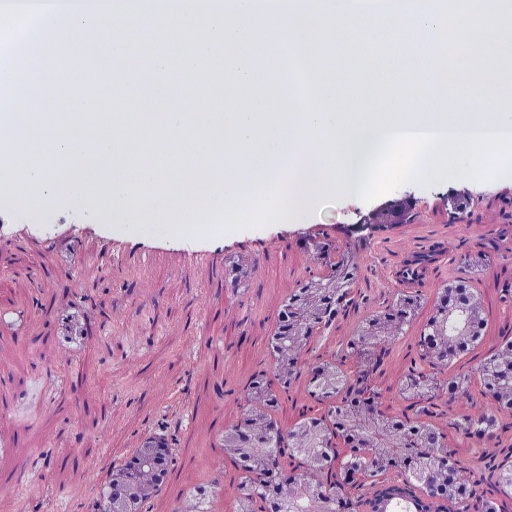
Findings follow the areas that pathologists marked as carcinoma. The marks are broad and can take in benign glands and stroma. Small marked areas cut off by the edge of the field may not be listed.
Prostate biopsy, hematoxylin and eosin, 10×.
Diagnosis: adenocarcinoma
Gleason pattern 4: about 60% of the tissue